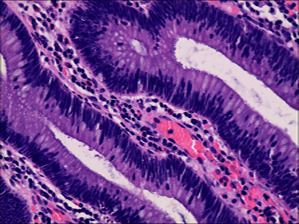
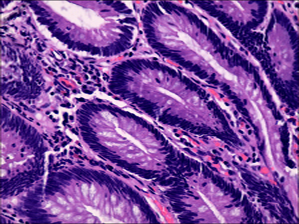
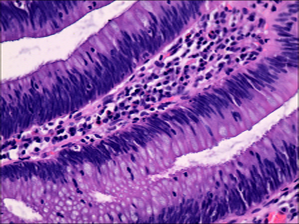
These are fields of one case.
H&E section of a colorectal biopsy at high power.
The findings are those of low-grade intraepithelial neoplasia.